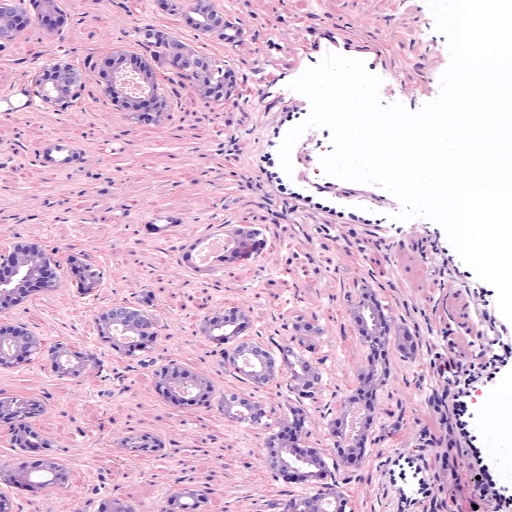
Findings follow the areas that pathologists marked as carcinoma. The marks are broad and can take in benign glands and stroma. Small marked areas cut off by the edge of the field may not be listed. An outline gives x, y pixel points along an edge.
Prostate biopsy, hematoxylin and eosin, 10×.
Diagnosis: adenocarcinoma
Gleason pattern 3: about 20% of the tissue
Gleason pattern 4: under 5% of the tissue
Pattern 3:
2,399 0,511 91,511 85,507 73,510 66,506 59,507 61,493 71,485 73,474 64,465 52,460 55,440 31,424 48,409 49,404 24,397
0,259 0,376 15,376 36,356 59,376 75,378 107,354 136,359 156,349 161,366 151,388 159,409 197,413 215,404 239,426 261,432 276,428 266,395 279,380 282,360 243,340 251,320 245,312 222,307 150,323 135,310 86,310 86,299 101,278 88,257 68,254 53,266 39,248 20,246
213,499 211,499 208,495 206,495 205,492 195,492 194,491 184,492 179,495 171,496 169,499 168,498 164,502 160,503 155,508 154,507 143,510 139,507 137,507 136,505 135,506 132,504 133,503 126,501 120,497 119,498 116,495 104,495 102,496 101,499 99,499 96,511 183,511 184,510 199,510 200,508 203,508 207,506 210,502 211,503
287,399 286,426 264,437 264,449 285,490 283,504 276,511 351,511 346,491 328,478 323,456 301,442 302,409
Pattern 4:
366,277 353,280 349,302 349,326 365,345 365,362 359,370 355,387 340,395 333,413 326,404 327,368 314,356 323,347 321,338 330,330 316,318 296,312 289,317 288,340 280,337 284,354 298,372 299,399 308,412 324,423 336,442 337,459 353,472 362,467 368,433 375,417 375,398 388,381 391,362 396,358 410,362 418,359 409,326 404,321 387,317 377,286